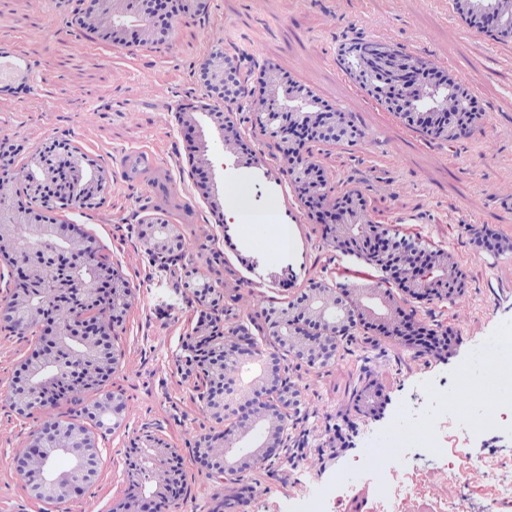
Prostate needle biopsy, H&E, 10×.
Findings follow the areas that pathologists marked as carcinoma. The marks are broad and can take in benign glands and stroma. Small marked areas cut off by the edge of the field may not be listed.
Adenocarcinoma, Gleason pattern 4 in about 80% of the tissue.
Cribriform pattern: absent.